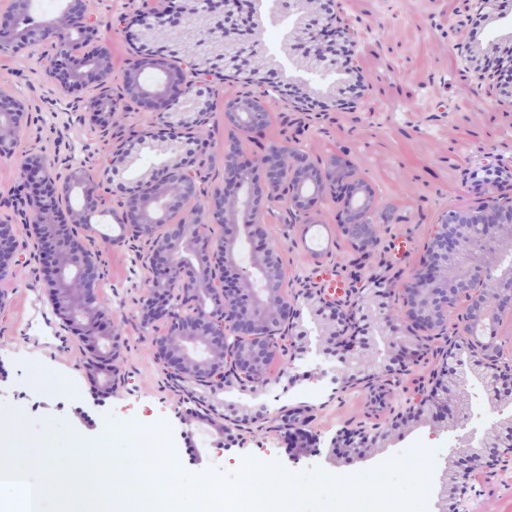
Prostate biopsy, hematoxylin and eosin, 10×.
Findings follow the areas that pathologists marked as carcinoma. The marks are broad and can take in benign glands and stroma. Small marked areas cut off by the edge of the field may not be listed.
Prostatic adenocarcinoma, Gleason pattern 3 in about 45% of the tissue.